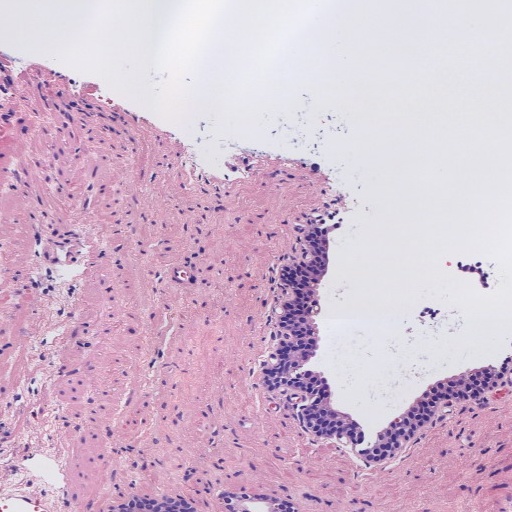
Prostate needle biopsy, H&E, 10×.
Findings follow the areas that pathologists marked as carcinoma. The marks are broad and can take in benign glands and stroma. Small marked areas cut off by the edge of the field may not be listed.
Benign prostatic tissue; no carcinoma.